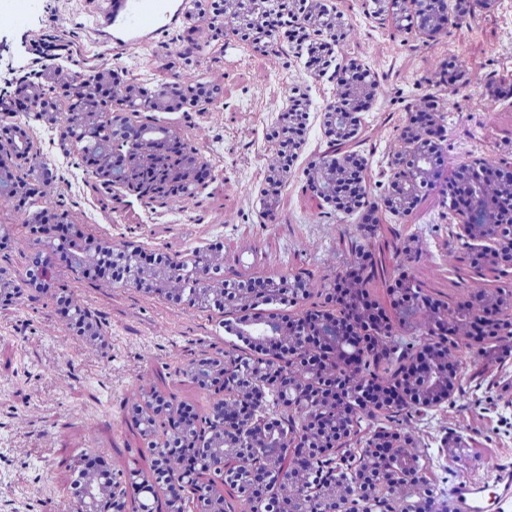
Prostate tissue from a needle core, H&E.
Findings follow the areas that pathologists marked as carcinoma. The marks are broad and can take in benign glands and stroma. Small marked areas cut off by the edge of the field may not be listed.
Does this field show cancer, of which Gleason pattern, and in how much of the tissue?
Yes: prostatic adenocarcinoma, Gleason pattern 4.
Pattern 4 in nearly all of the tissue.